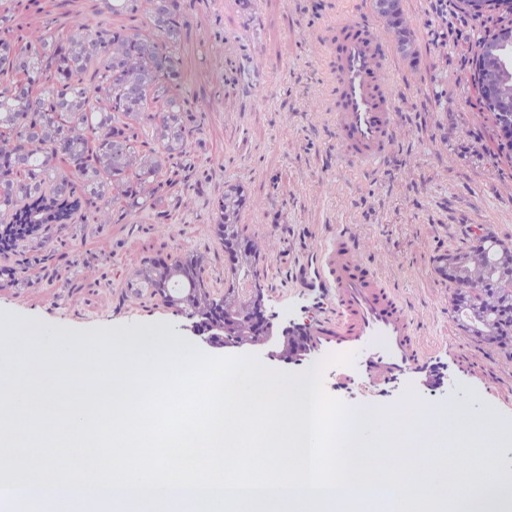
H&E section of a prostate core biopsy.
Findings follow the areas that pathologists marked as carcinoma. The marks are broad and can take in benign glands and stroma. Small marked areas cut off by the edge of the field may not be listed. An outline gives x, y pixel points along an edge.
Adenocarcinoma, Gleason pattern 4 in about 30% of the tissue.
Pattern 4:
175,0 0,0 0,229 41,193 88,199 75,224 18,247 0,296 54,292 49,315 72,316 119,286 120,255 100,237 174,164 209,150 202,97 185,79 193,21
428,255 428,269 449,290 450,311 460,335 475,346 511,356 511,247 494,233 482,232 458,250